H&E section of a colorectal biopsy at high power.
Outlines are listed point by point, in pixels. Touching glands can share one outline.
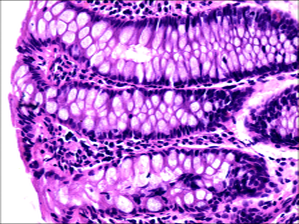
Findings: bland colorectal crypts without dysplasia.
Glands:
(11, 80) (28, 110) (80, 134) (175, 137) (230, 110) (224, 89) (181, 85) (298, 68) (298, 22) (231, 5) (133, 21) (31, 0); excluding (24, 53) (34, 49) (40, 49) (48, 43) (54, 43) (59, 46) (60, 50) (71, 55) (76, 60) (91, 66) (94, 72) (111, 80) (119, 82) (133, 81) (141, 85) (171, 84) (180, 87) (149, 91) (143, 88) (129, 88) (124, 91) (114, 91) (108, 89) (104, 90) (88, 83) (71, 81) (60, 86) (51, 87) (45, 83) (31, 64) (33, 59) (26, 56)
(268, 175) (262, 158) (238, 150) (169, 148) (84, 168) (42, 169) (31, 181) (43, 219) (61, 223) (73, 208) (121, 215) (215, 210) (220, 201) (261, 194)
(298, 85) (276, 96) (250, 129) (276, 144) (298, 145)